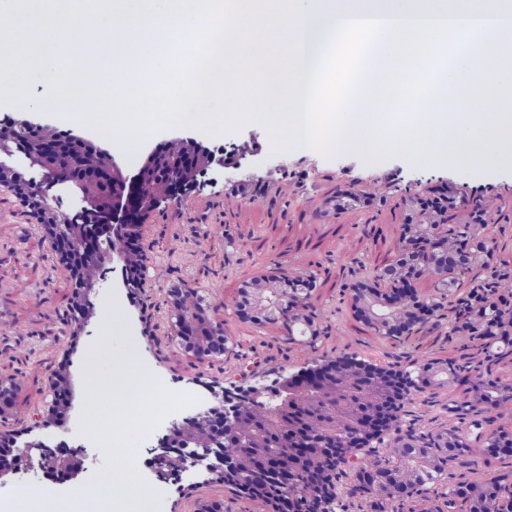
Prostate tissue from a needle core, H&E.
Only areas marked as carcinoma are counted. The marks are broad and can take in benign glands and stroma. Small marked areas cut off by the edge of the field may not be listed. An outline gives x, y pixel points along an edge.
Adenocarcinoma of the prostate, Gleason pattern 5 in about 35% and pattern 4 in about 15% of the tissue.
Pattern 5:
511,189 328,197 307,222 372,214 387,227 390,249 365,273 246,274 225,291 165,277 151,292 155,328 174,356 210,362 230,354 228,320 297,354 321,349 340,318 385,345 416,329 453,333 462,344 420,364 387,449 359,465 333,511 511,511
Pattern 4:
20,374 0,375 0,472 10,462 11,448 17,437 19,421 30,408 30,389
410,391 375,364 332,358 175,426 157,449 175,460 219,454 232,484 268,511 327,510 350,461 401,419